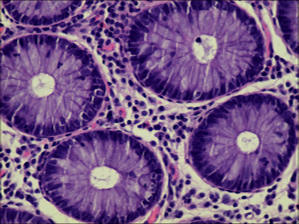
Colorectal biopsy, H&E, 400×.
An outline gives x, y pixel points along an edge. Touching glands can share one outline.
The tissue shows benign colorectal glands without dysplasia.
Glands:
32,34 0,48 0,118 40,140 86,125 100,106 104,83 89,53 65,39
0,208 0,223 43,223 40,217 27,212
3,0 8,12 15,19 30,24 49,24 68,15 70,9 75,8 78,0
59,145 48,157 46,192 67,213 94,223 130,223 159,198 159,162 130,136 96,130
130,24 133,68 170,98 215,97 262,68 254,20 226,0 174,0 140,12
285,104 271,95 253,94 227,101 195,129 191,154 197,171 228,189 259,187 271,181 294,148 291,113
279,0 278,20 283,36 298,54 298,0